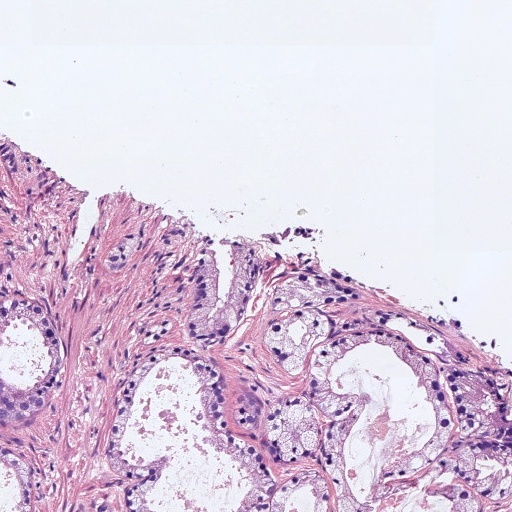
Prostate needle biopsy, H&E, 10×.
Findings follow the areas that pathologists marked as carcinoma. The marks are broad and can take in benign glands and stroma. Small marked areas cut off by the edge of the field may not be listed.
Adenocarcinoma, Gleason pattern 3 in about 50% of the tissue.